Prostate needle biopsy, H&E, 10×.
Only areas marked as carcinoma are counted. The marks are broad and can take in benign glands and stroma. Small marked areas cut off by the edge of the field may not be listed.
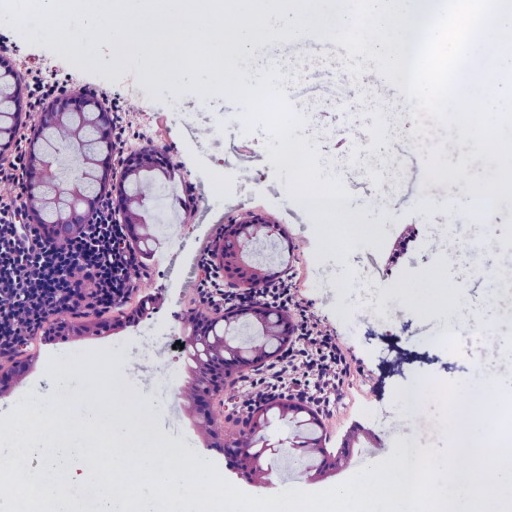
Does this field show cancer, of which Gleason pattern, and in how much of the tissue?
Benign prostatic tissue; no carcinoma.